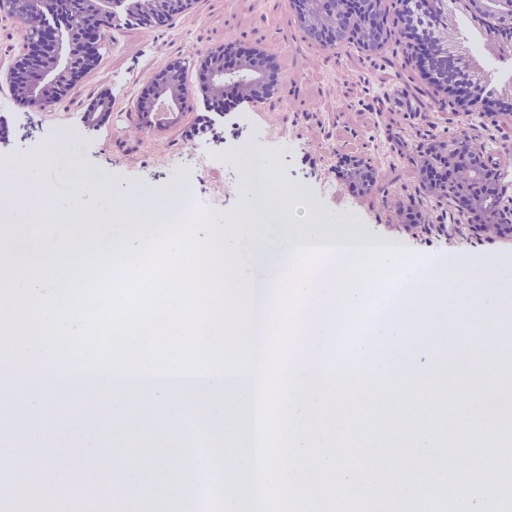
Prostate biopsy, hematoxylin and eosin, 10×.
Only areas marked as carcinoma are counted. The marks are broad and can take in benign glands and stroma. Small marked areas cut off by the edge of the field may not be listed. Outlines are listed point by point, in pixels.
Prostatic adenocarcinoma, Gleason pattern 3 in nearly all of the tissue.
Pattern 3:
0,0 9,136 78,121 154,174 243,136 248,110 386,234 511,246 511,0